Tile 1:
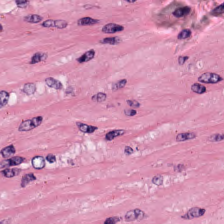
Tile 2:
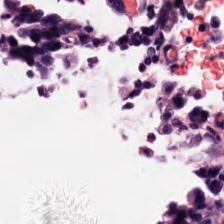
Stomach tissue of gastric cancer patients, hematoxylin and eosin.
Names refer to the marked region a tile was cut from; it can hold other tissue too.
Tile 1: muscle.
Tile 2: debris.